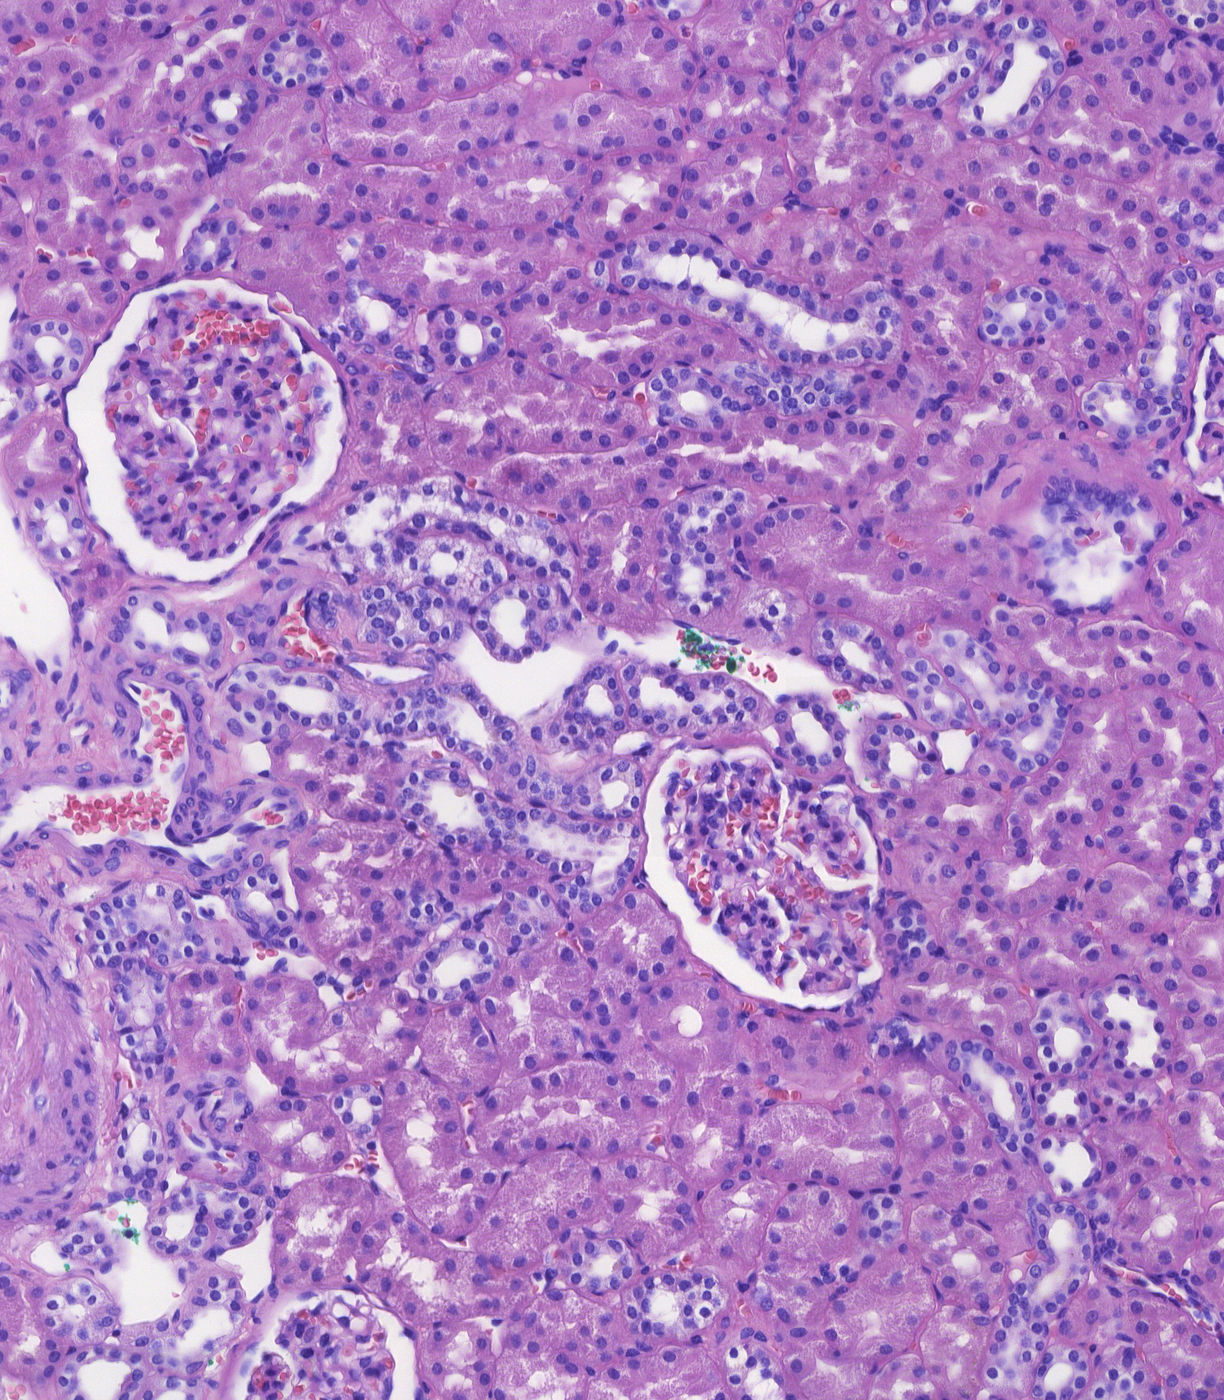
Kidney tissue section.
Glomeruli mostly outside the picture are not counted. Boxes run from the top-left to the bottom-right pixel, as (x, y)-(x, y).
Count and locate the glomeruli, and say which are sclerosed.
3 glomeruli, none sclerosed.
Normal:
- (56, 272)-(357, 596)
- (213, 1282)-(439, 1399) (cut by the edge)
- (617, 737)-(889, 1033)